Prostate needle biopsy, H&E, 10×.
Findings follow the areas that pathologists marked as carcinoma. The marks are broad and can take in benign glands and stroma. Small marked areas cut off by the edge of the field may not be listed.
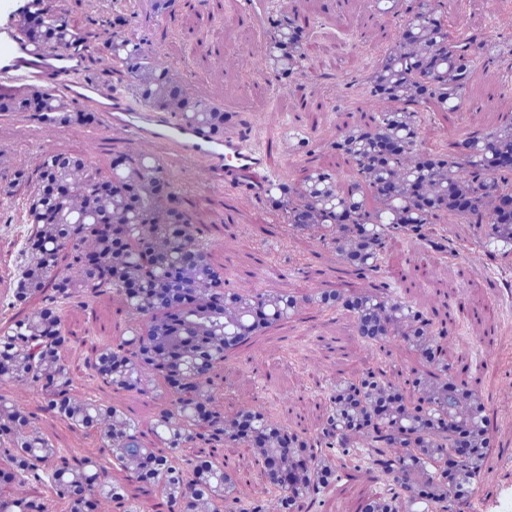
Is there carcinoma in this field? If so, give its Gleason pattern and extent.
Yes: adenocarcinoma of the prostate, Gleason pattern 4.
Pattern 4 in nearly all of the tissue.